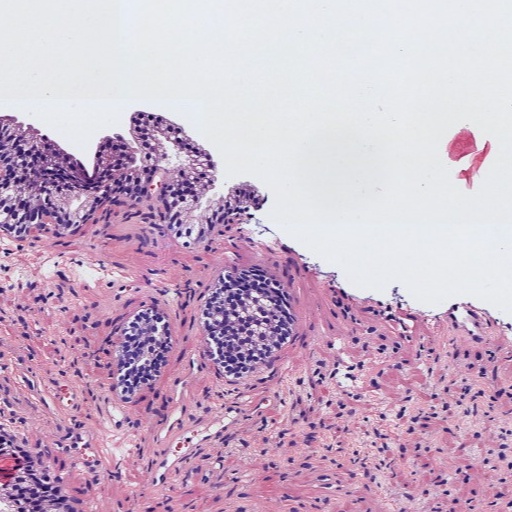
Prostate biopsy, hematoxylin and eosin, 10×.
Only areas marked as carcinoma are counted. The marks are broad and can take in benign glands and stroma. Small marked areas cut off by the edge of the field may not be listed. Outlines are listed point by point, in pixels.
Benign prostatic tissue; no carcinoma.